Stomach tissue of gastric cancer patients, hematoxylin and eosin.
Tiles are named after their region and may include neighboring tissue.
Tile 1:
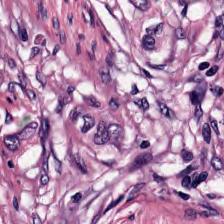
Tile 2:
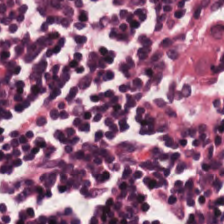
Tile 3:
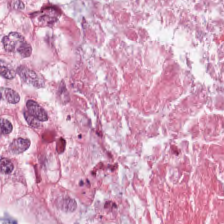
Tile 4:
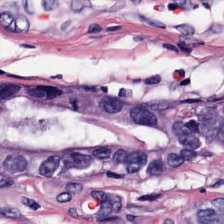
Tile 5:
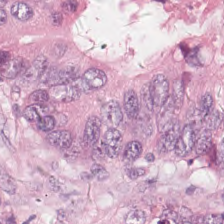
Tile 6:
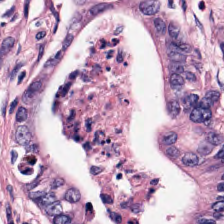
Tile 1: stroma.
Tile 2: lymphocyte aggregate.
Tile 3: debris.
Tile 4: tumor epithelium.
Tile 5: tumor epithelium.
Tile 6: tumor epithelium.